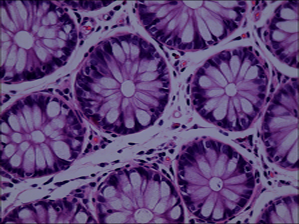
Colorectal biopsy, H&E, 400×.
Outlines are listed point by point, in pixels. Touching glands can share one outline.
The tissue shows benign colorectal glands without dysplasia.
Crypts:
0,0 0,77 7,81 33,80 59,67 76,43 73,21 50,0
0,114 0,166 19,176 43,176 66,169 80,151 83,133 79,121 56,98 29,95
96,222 81,204 75,205 63,199 48,202 39,201 24,207 17,206 3,219 0,219 0,223
64,0 65,3 69,4 75,8 85,8 86,9 98,9 100,7 105,6 113,1 113,0
133,34 115,36 98,45 75,80 75,97 84,114 99,127 121,134 152,124 161,114 168,93 164,59 150,43
102,189 105,201 98,206 99,223 183,223 172,184 157,174 149,179 143,167 113,174
138,11 157,40 181,49 201,48 235,30 245,0 138,0
195,142 179,158 183,201 202,219 228,218 248,199 254,177 242,157 228,145
244,47 210,57 195,74 191,87 198,113 230,130 247,128 265,95 263,68
298,195 284,196 271,205 262,215 260,223 298,223
298,81 275,92 262,125 269,156 288,167 298,167
288,0 271,21 270,39 280,60 298,68 298,0